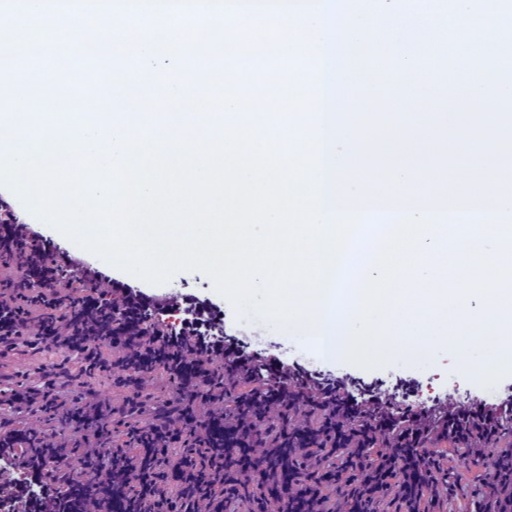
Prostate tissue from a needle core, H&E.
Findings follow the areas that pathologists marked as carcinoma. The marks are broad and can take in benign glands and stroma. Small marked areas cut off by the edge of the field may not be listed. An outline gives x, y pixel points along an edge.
Prostatic adenocarcinoma, Gleason pattern 5 in nearly all of the tissue.
Pattern 5:
(0, 191) (0, 511) (450, 511) (484, 475) (504, 392) (500, 416) (458, 384) (306, 365) (217, 301) (100, 269)